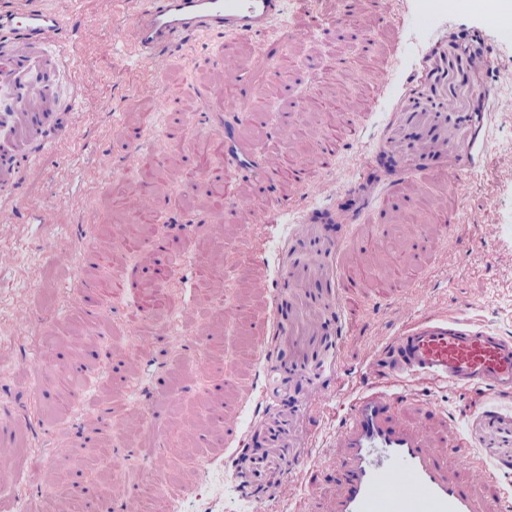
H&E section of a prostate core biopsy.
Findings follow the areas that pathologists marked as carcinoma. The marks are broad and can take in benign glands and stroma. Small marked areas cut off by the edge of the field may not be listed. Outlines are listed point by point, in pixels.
No carcinoma. Benign prostate.